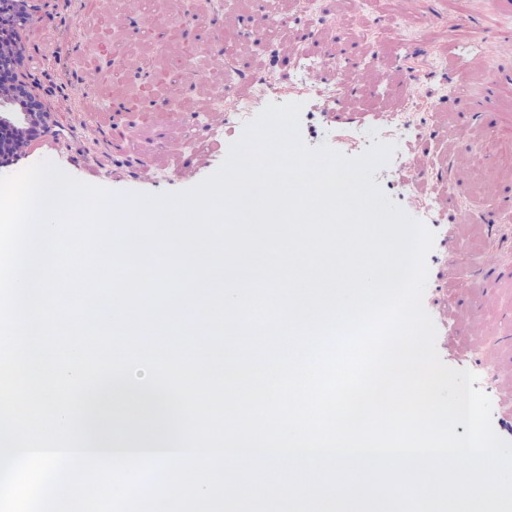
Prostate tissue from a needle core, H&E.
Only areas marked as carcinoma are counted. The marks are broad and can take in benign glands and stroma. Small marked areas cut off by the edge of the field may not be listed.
No carcinoma. Benign prostate.